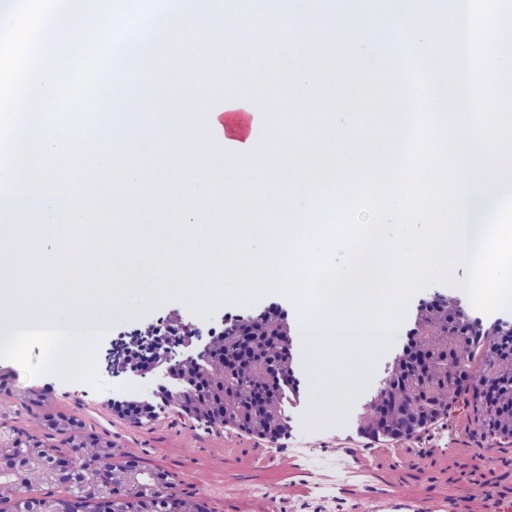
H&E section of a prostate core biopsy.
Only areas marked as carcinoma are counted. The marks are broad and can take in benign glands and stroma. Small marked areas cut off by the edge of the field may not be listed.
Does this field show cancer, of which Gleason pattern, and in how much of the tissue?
Yes: adenocarcinoma, Gleason pattern 4.
Pattern 4 in about 50% of the tissue.
Cribriform glands are present.